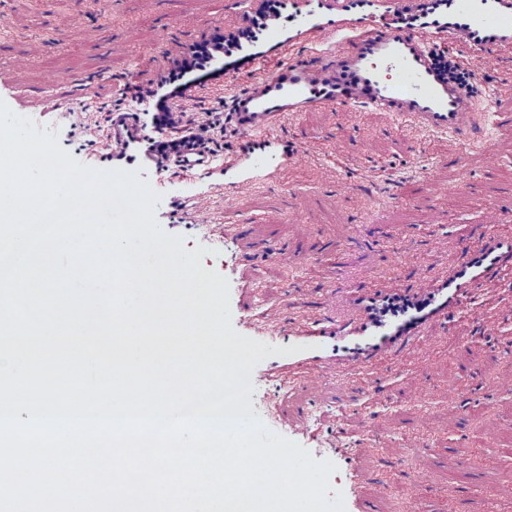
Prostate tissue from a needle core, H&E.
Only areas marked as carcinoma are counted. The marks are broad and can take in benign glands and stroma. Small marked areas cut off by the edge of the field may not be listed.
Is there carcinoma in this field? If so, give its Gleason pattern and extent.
No carcinoma. Benign prostate.